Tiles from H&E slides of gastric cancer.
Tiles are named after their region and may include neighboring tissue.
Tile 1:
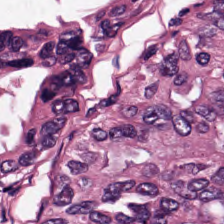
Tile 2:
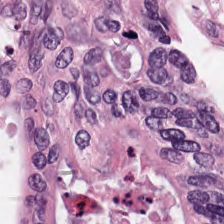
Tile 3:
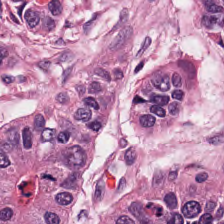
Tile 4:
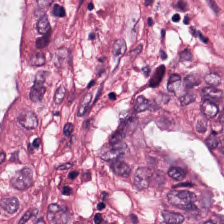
Tile 1: tumor epithelium.
Tile 2: tumor epithelium.
Tile 3: tumor epithelium.
Tile 4: tumor epithelium.